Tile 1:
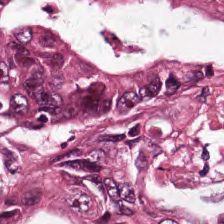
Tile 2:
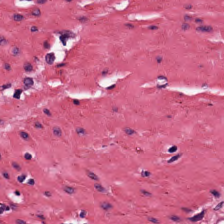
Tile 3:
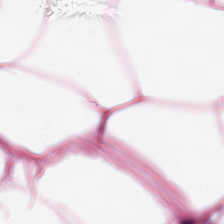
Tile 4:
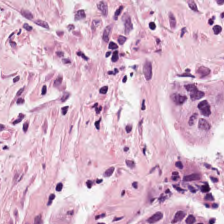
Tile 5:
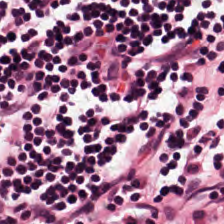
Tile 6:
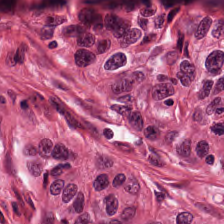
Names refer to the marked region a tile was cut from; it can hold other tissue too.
Tiles from H&E slides of gastric cancer.
Tile 1: tumor epithelium.
Tile 2: smooth muscle.
Tile 3: adipose tissue.
Tile 4: stroma.
Tile 5: lymphocyte aggregate.
Tile 6: tumor epithelium.